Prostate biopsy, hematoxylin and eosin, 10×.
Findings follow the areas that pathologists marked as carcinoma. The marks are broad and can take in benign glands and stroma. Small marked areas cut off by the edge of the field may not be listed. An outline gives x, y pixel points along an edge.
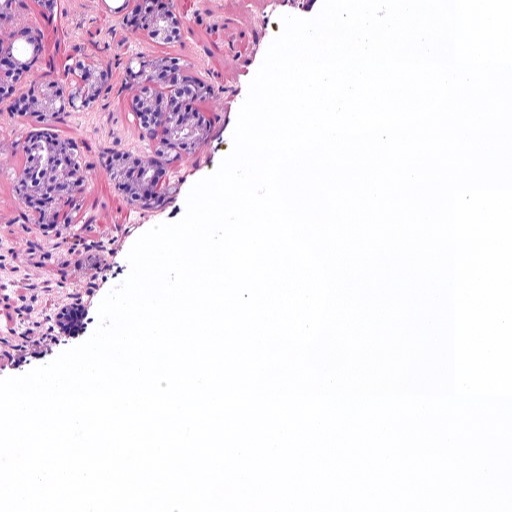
Prostatic adenocarcinoma, Gleason pattern 4 in about 50% and pattern 3 in under 5% of the tissue.
No cribriform glands.
Pattern 4:
0,0 0,175 22,179 20,221 59,235 91,193 114,198 124,213 157,207 176,180 172,167 212,130 198,103 212,85 184,76 189,54 136,50 108,70 67,48 56,0
Pattern 3:
122,16 121,25 152,46 173,46 183,32 177,16 170,8 157,2 160,0 138,0